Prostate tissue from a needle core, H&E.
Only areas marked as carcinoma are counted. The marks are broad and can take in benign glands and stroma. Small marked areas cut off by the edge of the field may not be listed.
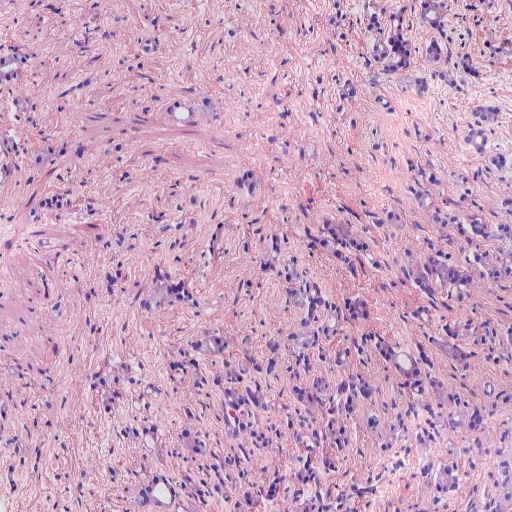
Adenocarcinoma of the prostate, Gleason pattern 5 in nearly all of the tissue.